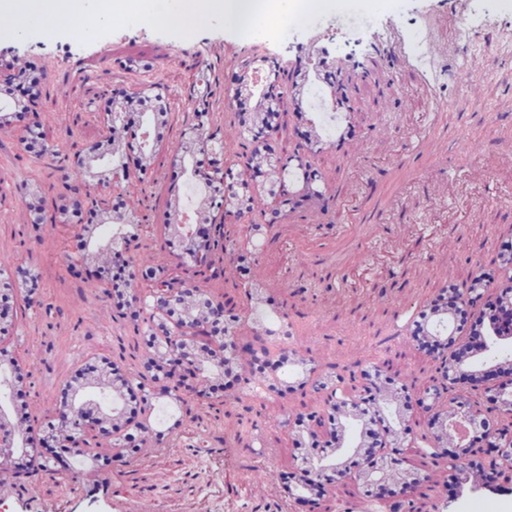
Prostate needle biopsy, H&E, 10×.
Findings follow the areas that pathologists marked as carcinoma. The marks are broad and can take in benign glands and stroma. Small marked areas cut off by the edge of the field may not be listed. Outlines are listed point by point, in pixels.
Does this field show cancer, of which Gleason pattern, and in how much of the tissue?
Yes: prostatic adenocarcinoma, Gleason pattern 4.
Pattern 4 in about 55% of the tissue.
No cribriform glands.
Pattern 4:
(1, 52) (0, 132) (49, 174) (16, 175) (27, 242) (11, 276) (0, 243) (0, 488) (60, 475) (90, 479) (127, 465) (203, 404) (277, 406) (295, 396) (307, 405) (285, 423) (287, 466) (276, 494) (325, 505) (332, 482) (353, 487) (361, 503) (392, 499) (433, 477) (426, 461) (436, 467) (470, 452) (511, 488) (511, 353) (493, 355) (494, 342) (511, 342) (511, 226) (492, 265) (436, 288) (414, 317) (408, 343) (442, 373) (428, 386) (370, 357) (350, 378) (358, 395) (348, 396) (338, 361) (309, 356) (256, 269) (284, 226) (319, 226) (332, 215) (321, 157) (359, 132) (343, 63) (307, 50) (287, 70) (256, 50) (227, 76) (220, 123) (227, 54) (216, 37) (205, 39) (192, 60) (163, 194) (162, 251) (139, 261) (154, 230) (132, 189) (163, 166) (178, 110) (174, 88) (114, 86) (101, 105) (101, 131) (66, 151) (55, 136) (49, 66) (20, 50); excluding (53, 223) (74, 237) (75, 244) (61, 258) (69, 276) (78, 285) (110, 289) (116, 321) (129, 329) (134, 345) (148, 357) (142, 366) (136, 366) (118, 350) (94, 348) (76, 367) (67, 368) (56, 406) (43, 419) (36, 415) (41, 379) (22, 348) (16, 311) (19, 296) (28, 318) (36, 310) (41, 292) (41, 270) (37, 267) (37, 260) (43, 256) (41, 238)